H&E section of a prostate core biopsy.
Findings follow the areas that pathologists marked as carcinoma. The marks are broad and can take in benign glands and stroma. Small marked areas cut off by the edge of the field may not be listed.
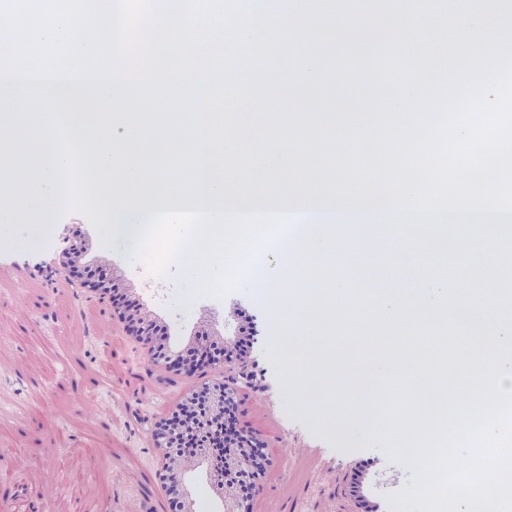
No carcinoma. Benign prostate.